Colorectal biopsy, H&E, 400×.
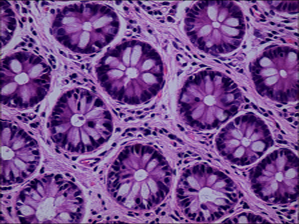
The tissue shows benign colorectal glands without dysplasia.